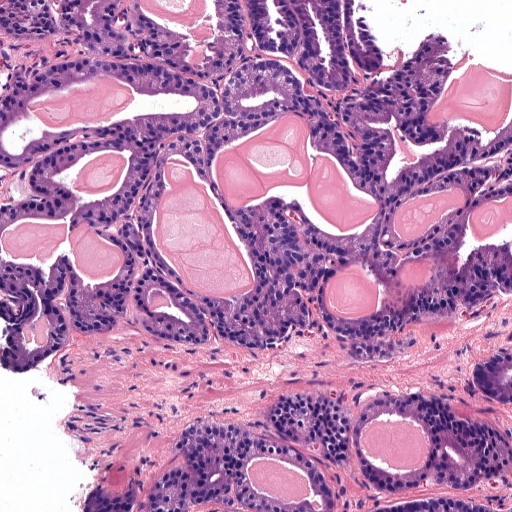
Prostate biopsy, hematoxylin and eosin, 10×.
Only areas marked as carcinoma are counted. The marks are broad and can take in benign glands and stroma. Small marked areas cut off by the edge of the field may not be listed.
Diagnosis: adenocarcinoma of the prostate
Gleason pattern 4: about 50% of the tissue
No cribriform glands.